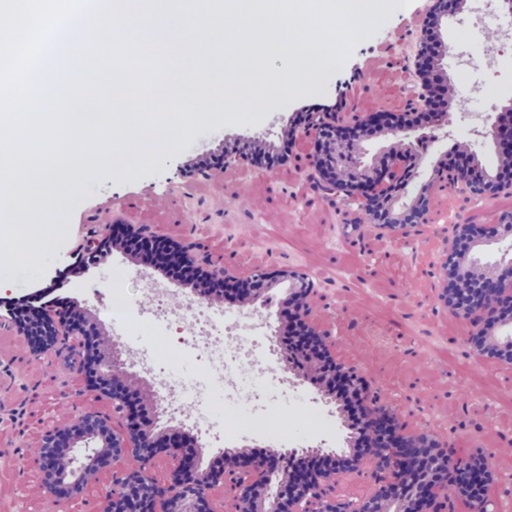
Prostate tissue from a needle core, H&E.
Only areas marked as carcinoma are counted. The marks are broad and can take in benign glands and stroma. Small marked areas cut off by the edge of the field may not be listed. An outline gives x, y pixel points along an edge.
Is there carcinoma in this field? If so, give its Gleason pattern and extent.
No carcinoma. Benign prostate.